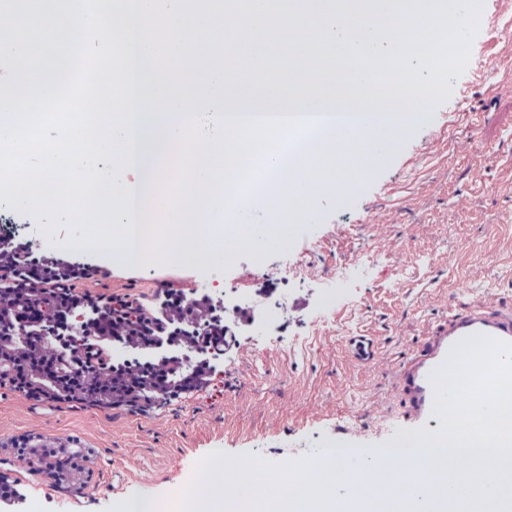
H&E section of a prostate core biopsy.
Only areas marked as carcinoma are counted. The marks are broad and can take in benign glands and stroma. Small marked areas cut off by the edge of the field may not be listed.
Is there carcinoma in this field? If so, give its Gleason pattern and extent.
Yes: prostatic adenocarcinoma, Gleason pattern 4.
Pattern 4 in about 25% of the tissue.
There is a cribriform component.